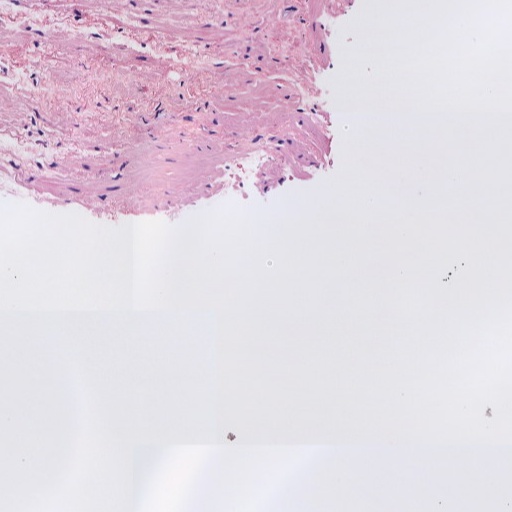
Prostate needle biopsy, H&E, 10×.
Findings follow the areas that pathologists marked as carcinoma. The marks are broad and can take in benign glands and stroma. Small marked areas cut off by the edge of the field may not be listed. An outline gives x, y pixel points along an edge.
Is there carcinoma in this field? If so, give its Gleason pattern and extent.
Benign prostatic tissue; no carcinoma.